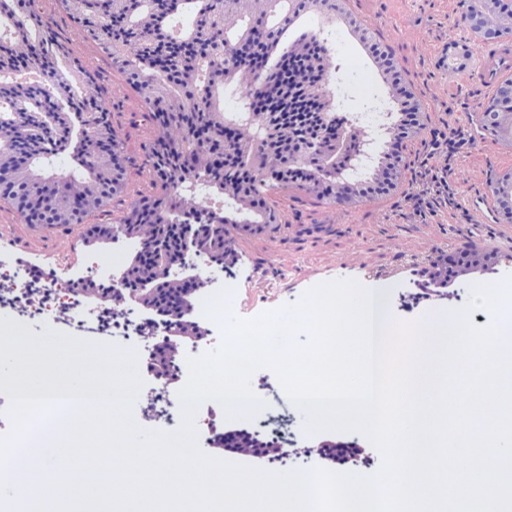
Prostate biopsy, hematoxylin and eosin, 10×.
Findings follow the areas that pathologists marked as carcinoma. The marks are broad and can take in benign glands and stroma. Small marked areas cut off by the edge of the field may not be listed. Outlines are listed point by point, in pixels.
Diagnosis: adenocarcinoma of the prostate
Gleason pattern 4: about 70% of the tissue
Pattern 4:
0,0 0,192 64,240 140,237 125,293 158,316 241,275 231,224 275,216 278,181 379,204 427,125 500,146 488,214 511,220 511,0 457,0 402,88 390,0
493,218 483,216 469,223 459,238 451,240 435,257 419,267 414,275 415,290 436,291 451,288 462,283 463,278 481,277 504,261 506,262 506,257 502,253 487,248 485,244 488,242 487,234